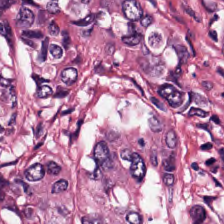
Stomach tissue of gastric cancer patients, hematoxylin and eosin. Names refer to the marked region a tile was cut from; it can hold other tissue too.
Region of tumor epithelium.
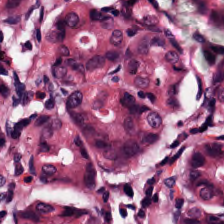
Region of tumor epithelium.
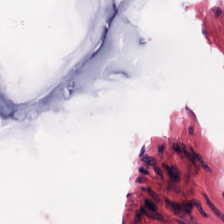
Region of mucus.
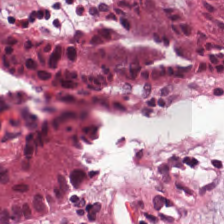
Region of tumor epithelium.
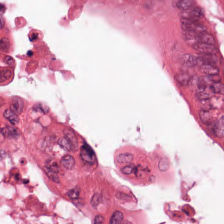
Region of tumor epithelium.
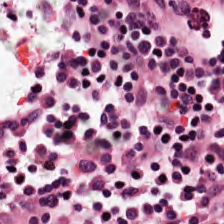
Region of lymphocyte aggregate.